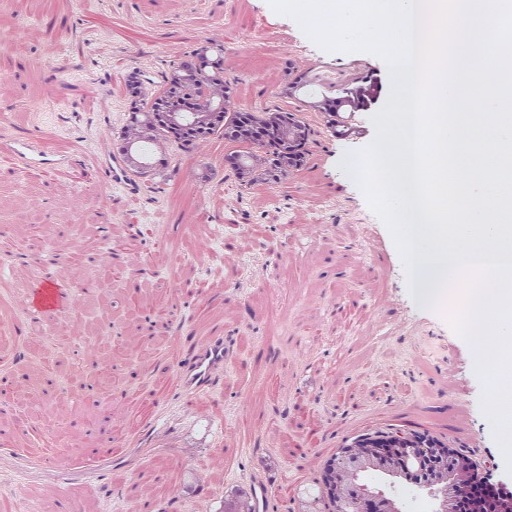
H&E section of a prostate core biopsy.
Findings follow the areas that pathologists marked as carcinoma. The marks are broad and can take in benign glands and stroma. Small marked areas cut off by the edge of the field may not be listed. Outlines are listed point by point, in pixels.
Adenocarcinoma of the prostate, Gleason pattern 4 in about 15% of the tissue.
Pattern 4:
(115, 156) (125, 174) (169, 189) (184, 168) (183, 152) (201, 149) (215, 137) (250, 140) (252, 147) (232, 149) (219, 158) (195, 159) (191, 175) (208, 184) (225, 169) (233, 169) (244, 189) (262, 182) (276, 191) (286, 174) (300, 171) (311, 159) (307, 143) (313, 135) (347, 141) (356, 134) (358, 127) (352, 118) (379, 101) (383, 79) (377, 67) (366, 63) (314, 65) (282, 58) (276, 70) (283, 78) (284, 100) (293, 107) (317, 111) (321, 125) (307, 122) (290, 109) (252, 114) (237, 105) (241, 94) (230, 76) (224, 42) (209, 38) (201, 42) (190, 61) (174, 63) (159, 86) (145, 97) (150, 64) (142, 63) (129, 73) (127, 120)
(280, 464) (275, 454) (267, 446) (261, 444) (255, 452) (253, 459) (248, 466) (246, 472) (246, 484) (245, 485) (238, 482) (229, 485) (218, 497) (209, 497) (205, 494) (205, 490) (208, 486) (209, 476) (207, 472) (201, 466) (188, 462) (179, 476) (179, 490) (181, 494) (186, 498) (201, 496) (209, 501) (209, 511) (256, 511) (253, 500) (251, 479) (249, 478) (252, 476) (252, 472) (256, 470) (263, 475) (273, 494) (277, 488) (277, 484) (280, 479)